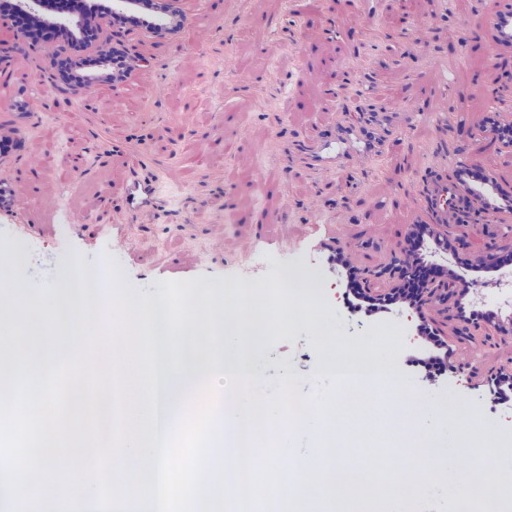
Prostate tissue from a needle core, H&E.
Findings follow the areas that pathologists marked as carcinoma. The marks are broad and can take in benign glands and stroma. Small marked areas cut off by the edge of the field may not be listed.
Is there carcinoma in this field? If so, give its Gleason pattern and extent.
Benign prostatic tissue; no carcinoma.